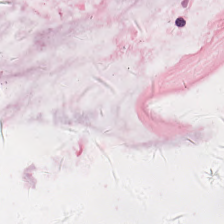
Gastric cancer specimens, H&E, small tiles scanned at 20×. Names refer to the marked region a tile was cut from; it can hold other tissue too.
Region of mucin.